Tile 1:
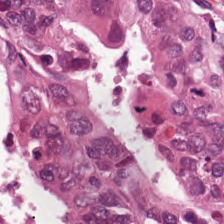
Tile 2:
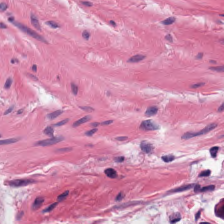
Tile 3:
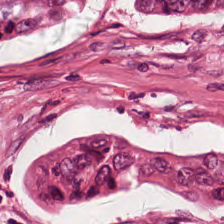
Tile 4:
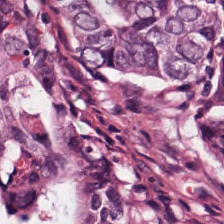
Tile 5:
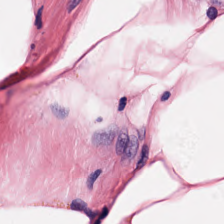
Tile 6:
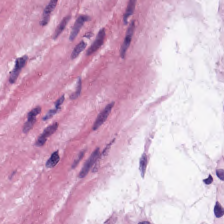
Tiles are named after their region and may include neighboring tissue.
H&E tiles of stomach tissue.
Tile 1: tumor epithelium.
Tile 2: muscle.
Tile 3: tumor epithelium.
Tile 4: tumor epithelium.
Tile 5: adipose tissue.
Tile 6: muscle.